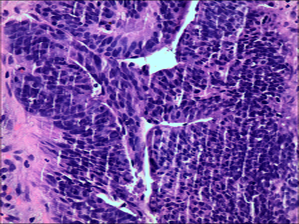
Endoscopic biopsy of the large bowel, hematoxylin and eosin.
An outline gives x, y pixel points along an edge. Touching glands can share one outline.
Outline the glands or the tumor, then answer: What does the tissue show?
Tumor epithelium:
5,25 34,61 16,98 66,140 62,223 288,223 268,186 294,149 274,136 287,64 271,0 199,0 177,64 152,74 124,60 169,43 190,0 39,0 34,21
Colorectal adenocarcinoma.